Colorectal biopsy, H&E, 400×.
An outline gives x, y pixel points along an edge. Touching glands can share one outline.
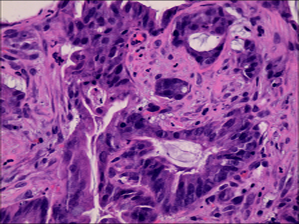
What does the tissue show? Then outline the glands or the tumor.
Colorectal adenocarcinoma.
Tumor epithelium:
0,223 163,223 212,188 244,182 263,162 265,124 252,103 220,121 163,130 157,114 184,97 189,83 160,73 150,97 139,103 124,63 137,30 162,32 190,0 157,19 137,0 84,1 71,37 80,49 61,81 68,121 78,121 64,139 66,193 53,205 37,197 0,207
0,83 0,130 19,133 23,127 22,109 26,101 24,93
217,4 195,7 178,16 171,27 171,42 205,66 211,66 217,58 227,28 235,20
235,37 231,53 225,59 235,79 249,82 254,86 265,80 270,83 279,82 287,72 286,62 255,37 249,35
263,0 264,7 268,8 298,31 298,24 294,21 290,13 287,0